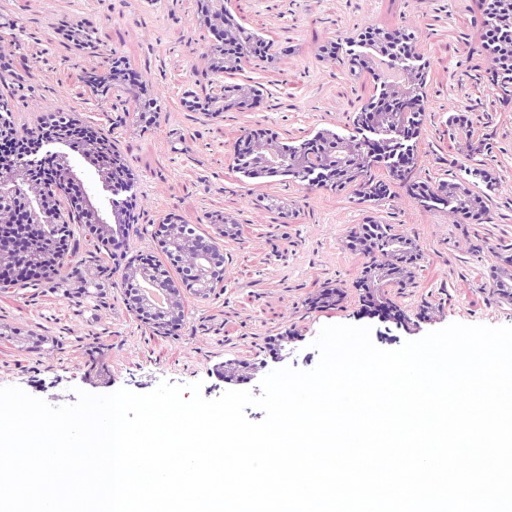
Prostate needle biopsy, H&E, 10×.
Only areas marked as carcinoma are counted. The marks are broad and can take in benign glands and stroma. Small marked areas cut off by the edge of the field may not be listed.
Diagnosis: prostatic adenocarcinoma
Gleason pattern 4: about 45% of the tissue
Gleason pattern 3: about 5% of the tissue
No cribriform glands.